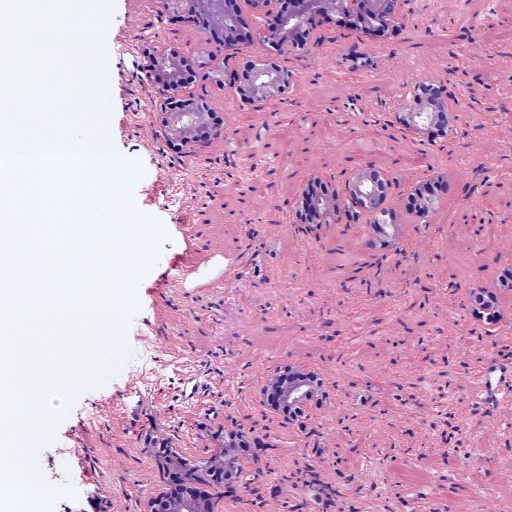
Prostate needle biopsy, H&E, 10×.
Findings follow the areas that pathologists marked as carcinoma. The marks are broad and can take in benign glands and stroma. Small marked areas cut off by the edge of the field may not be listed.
Diagnosis: adenocarcinoma
Gleason pattern 3: about 30% of the tissue